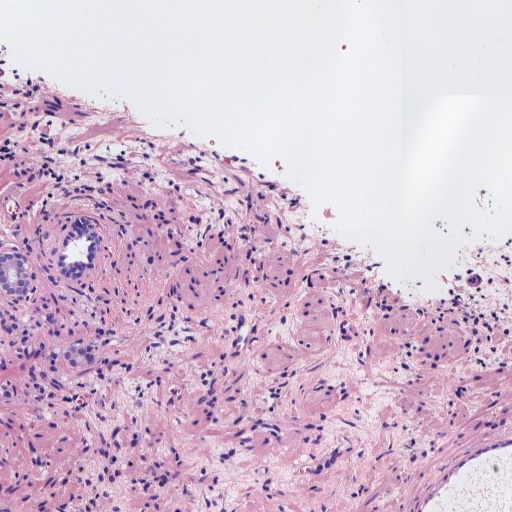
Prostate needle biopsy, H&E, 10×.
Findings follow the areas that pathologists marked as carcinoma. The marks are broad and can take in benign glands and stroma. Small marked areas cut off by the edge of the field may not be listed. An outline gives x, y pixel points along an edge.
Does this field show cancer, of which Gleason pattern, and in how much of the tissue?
Yes: adenocarcinoma of the prostate, Gleason patterns 4 and 3.
Pattern 4 in under 5% and pattern 3 in under 5% of the tissue.
Cribriform pattern: absent.
Pattern 4:
(0, 305) (0, 379) (5, 380) (4, 385) (0, 381) (0, 396) (5, 400) (15, 402) (16, 389) (23, 383) (30, 383) (34, 401) (44, 402) (48, 394) (45, 385) (61, 375) (61, 361) (72, 370) (84, 370) (96, 364) (97, 348) (91, 341) (81, 336) (73, 338) (64, 348) (51, 353) (45, 340) (35, 339) (35, 327) (23, 324) (13, 309)
Pattern 3:
(7, 248) (0, 250) (0, 295) (15, 304) (15, 300) (24, 300) (35, 290) (34, 277) (30, 275) (26, 256)